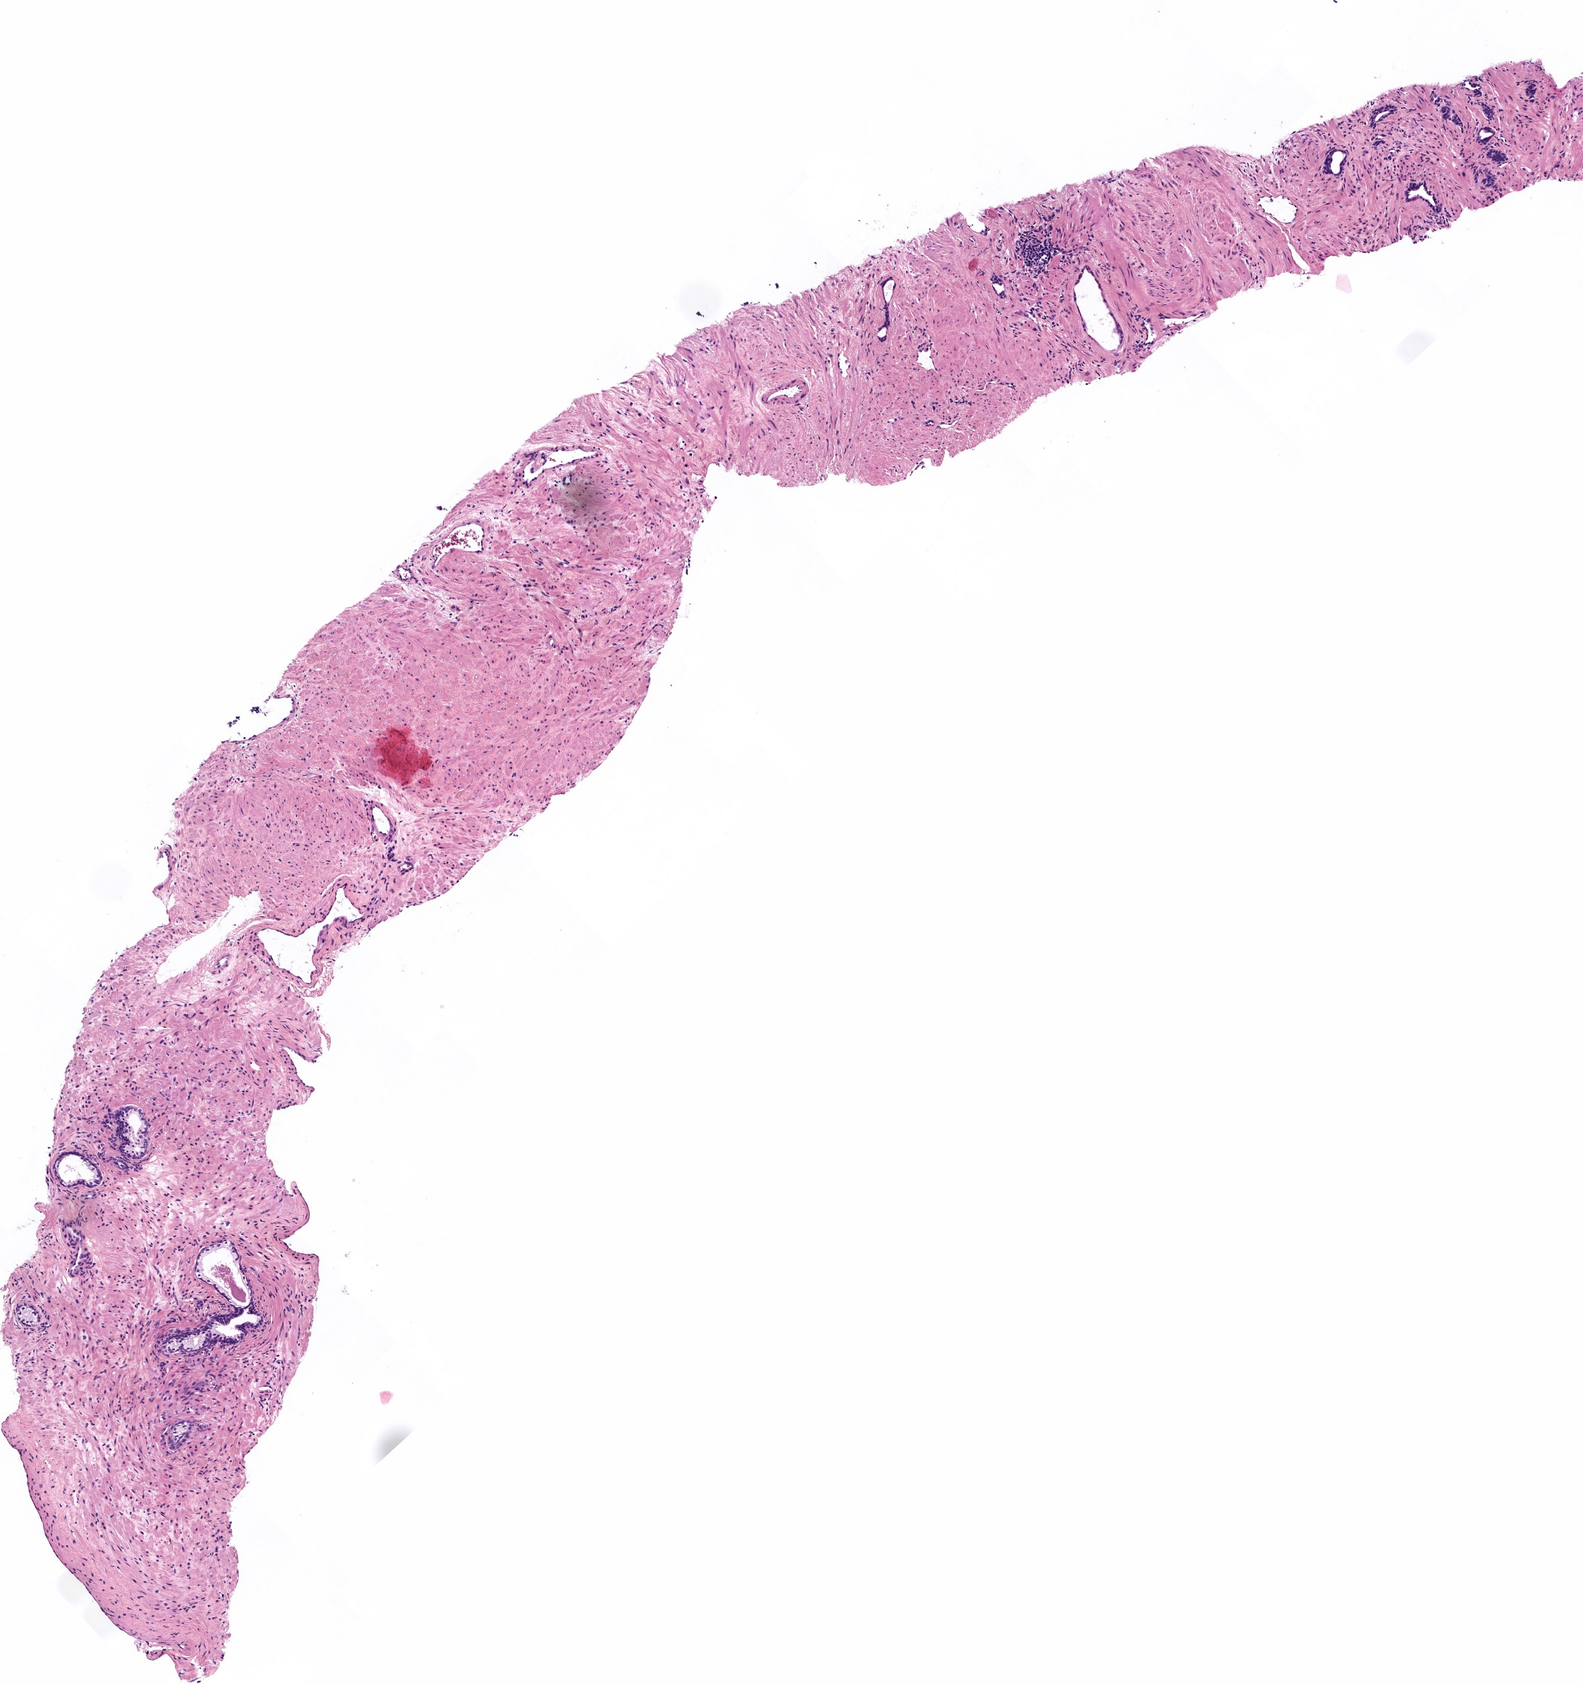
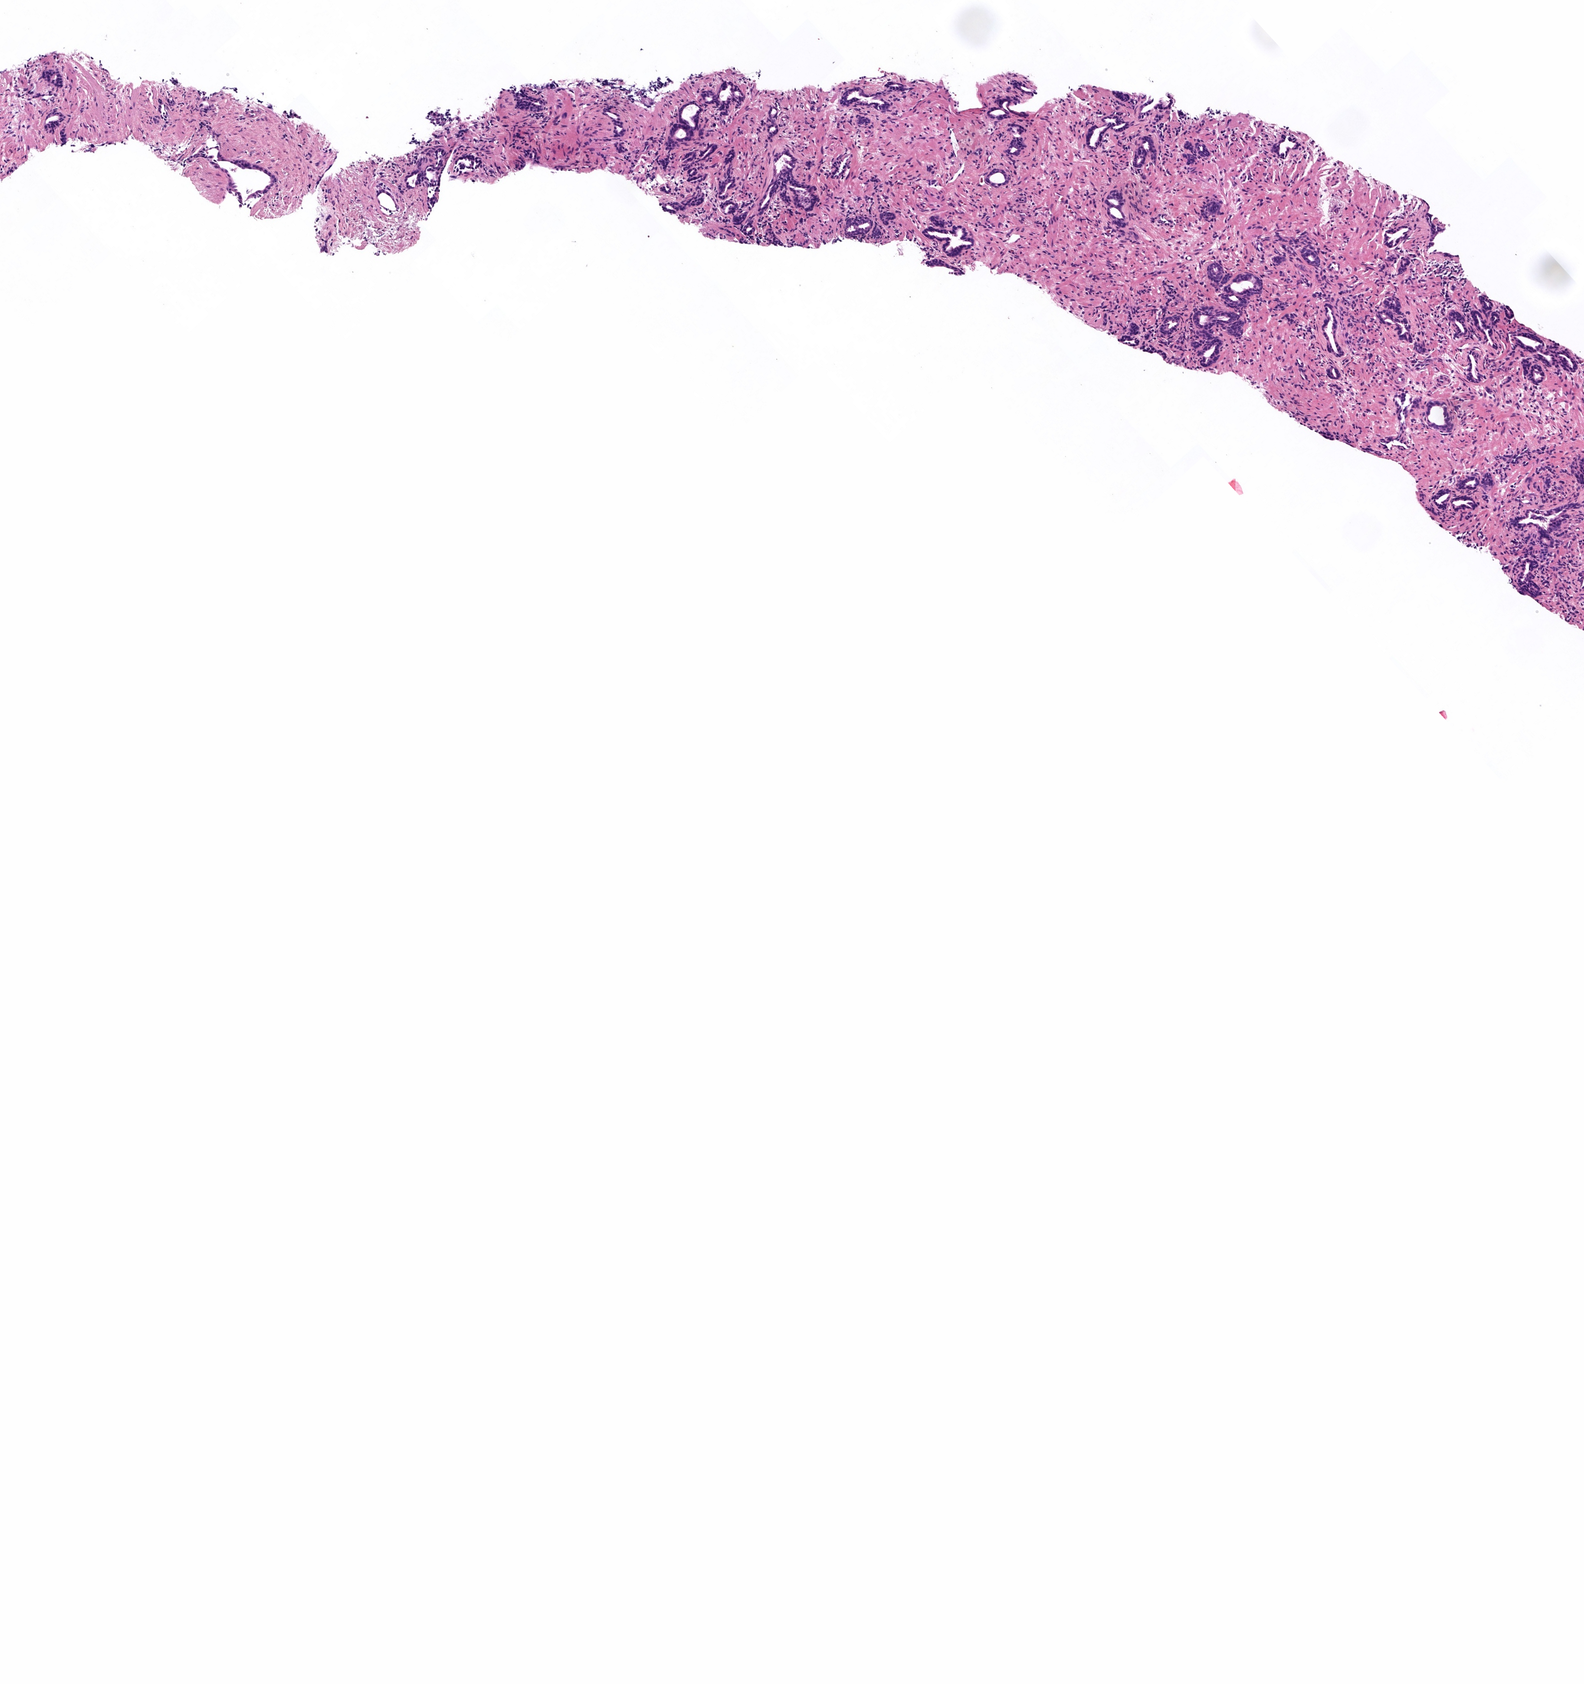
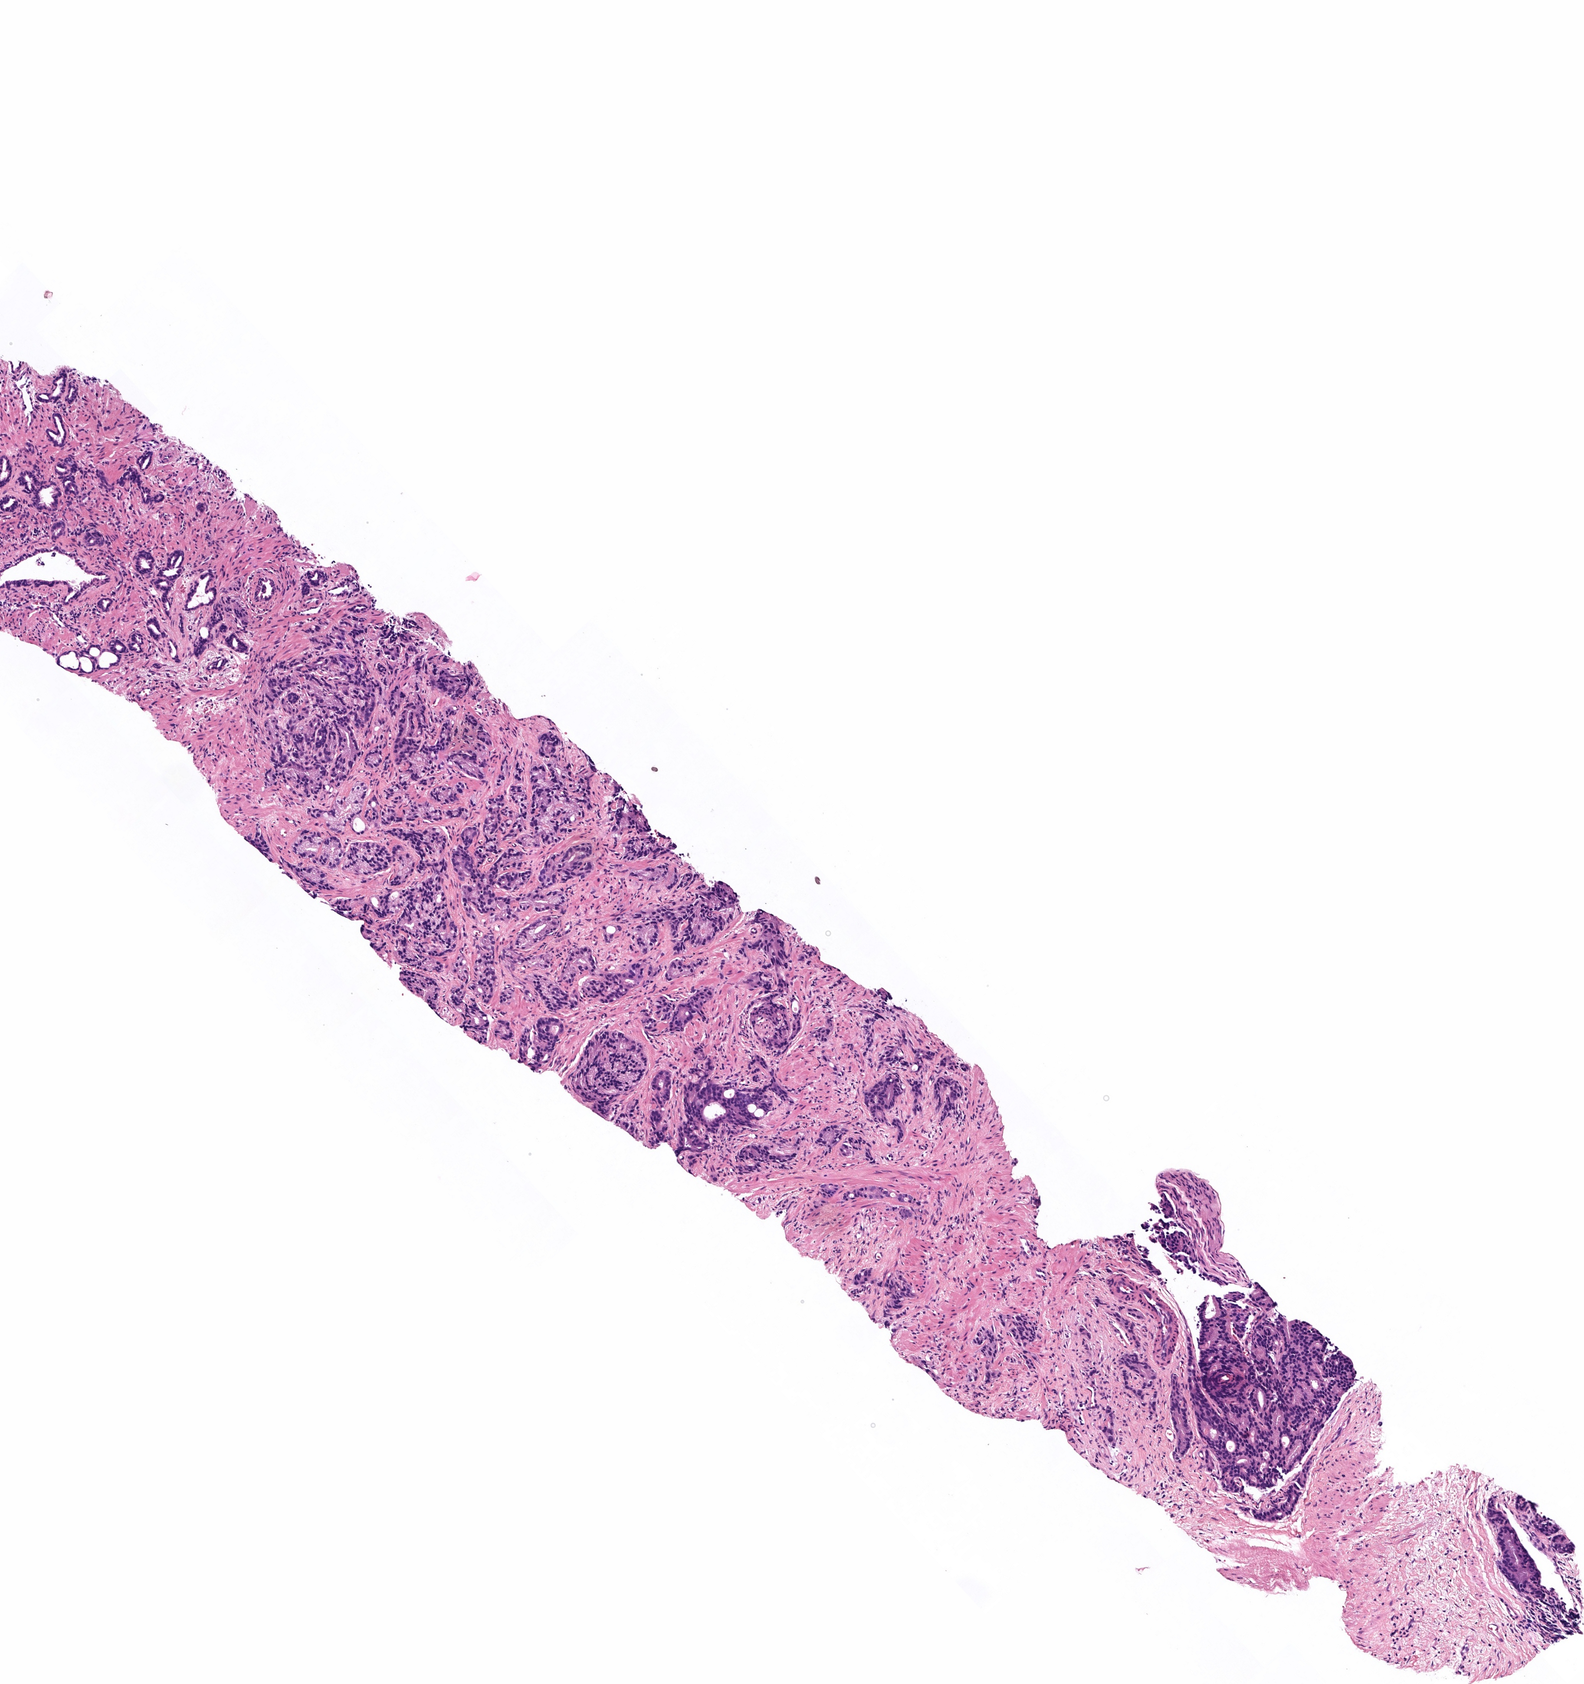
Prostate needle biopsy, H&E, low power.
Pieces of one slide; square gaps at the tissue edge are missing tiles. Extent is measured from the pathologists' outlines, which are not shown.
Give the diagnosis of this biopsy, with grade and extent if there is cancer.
Adenocarcinoma of the prostate, Gleason score 4+4=8, grade group 4.
Carcinoma involves about 20% of the tissue.
Cribriform pattern 4 is present.